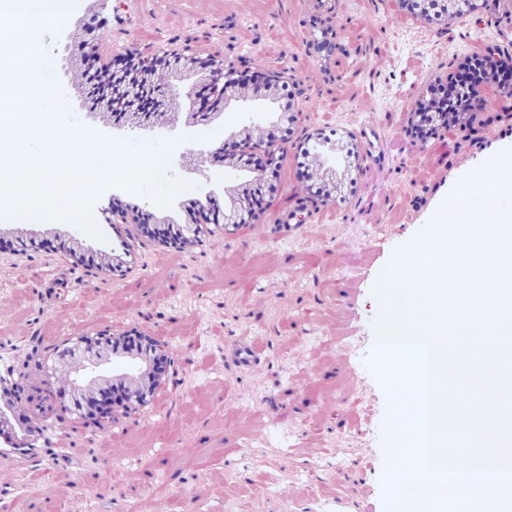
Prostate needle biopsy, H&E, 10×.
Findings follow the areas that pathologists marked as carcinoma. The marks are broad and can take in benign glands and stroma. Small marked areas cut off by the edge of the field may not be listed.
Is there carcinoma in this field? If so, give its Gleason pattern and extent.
Benign prostatic tissue; no carcinoma.